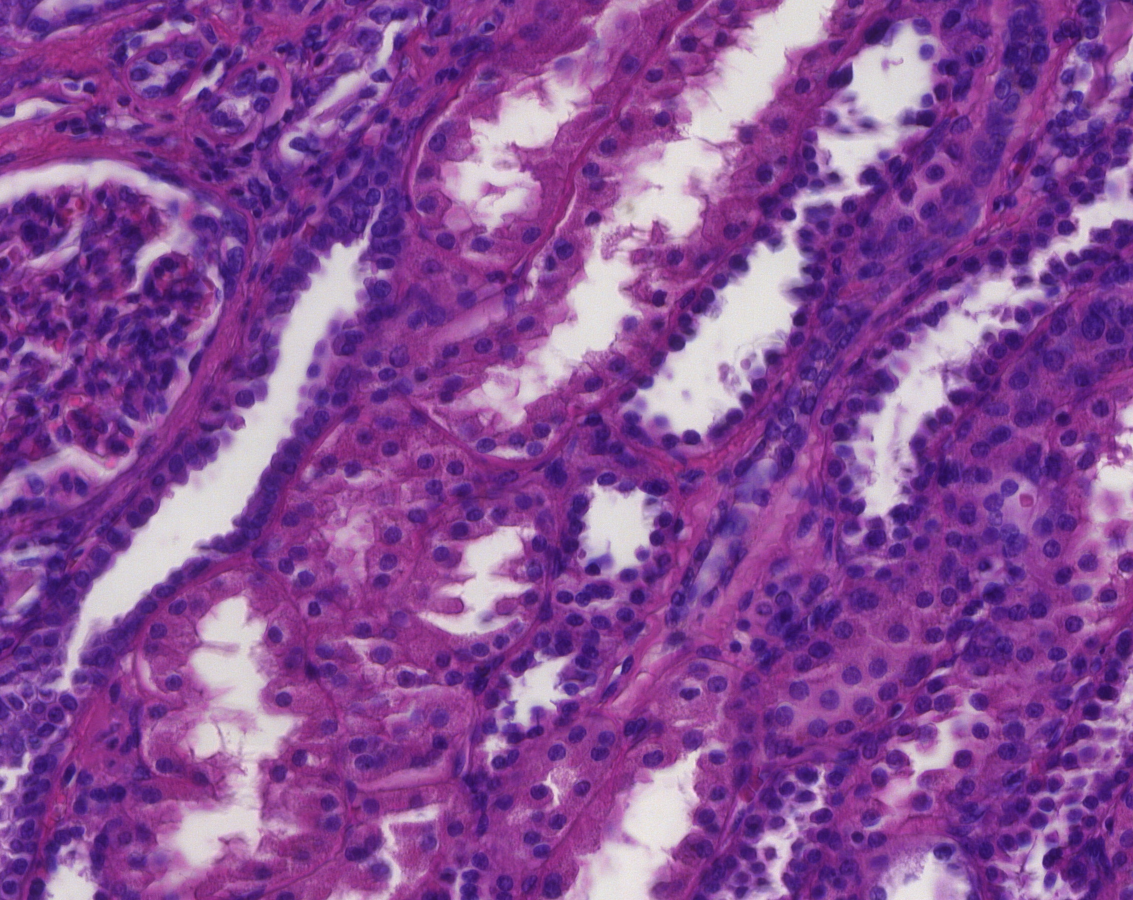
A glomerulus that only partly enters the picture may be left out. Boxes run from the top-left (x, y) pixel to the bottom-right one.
Section of human kidney.
Non-sclerosed glomerulus: (0, 147) to (247, 497) (cut by the edge)
One non-sclerosed glomerulus.